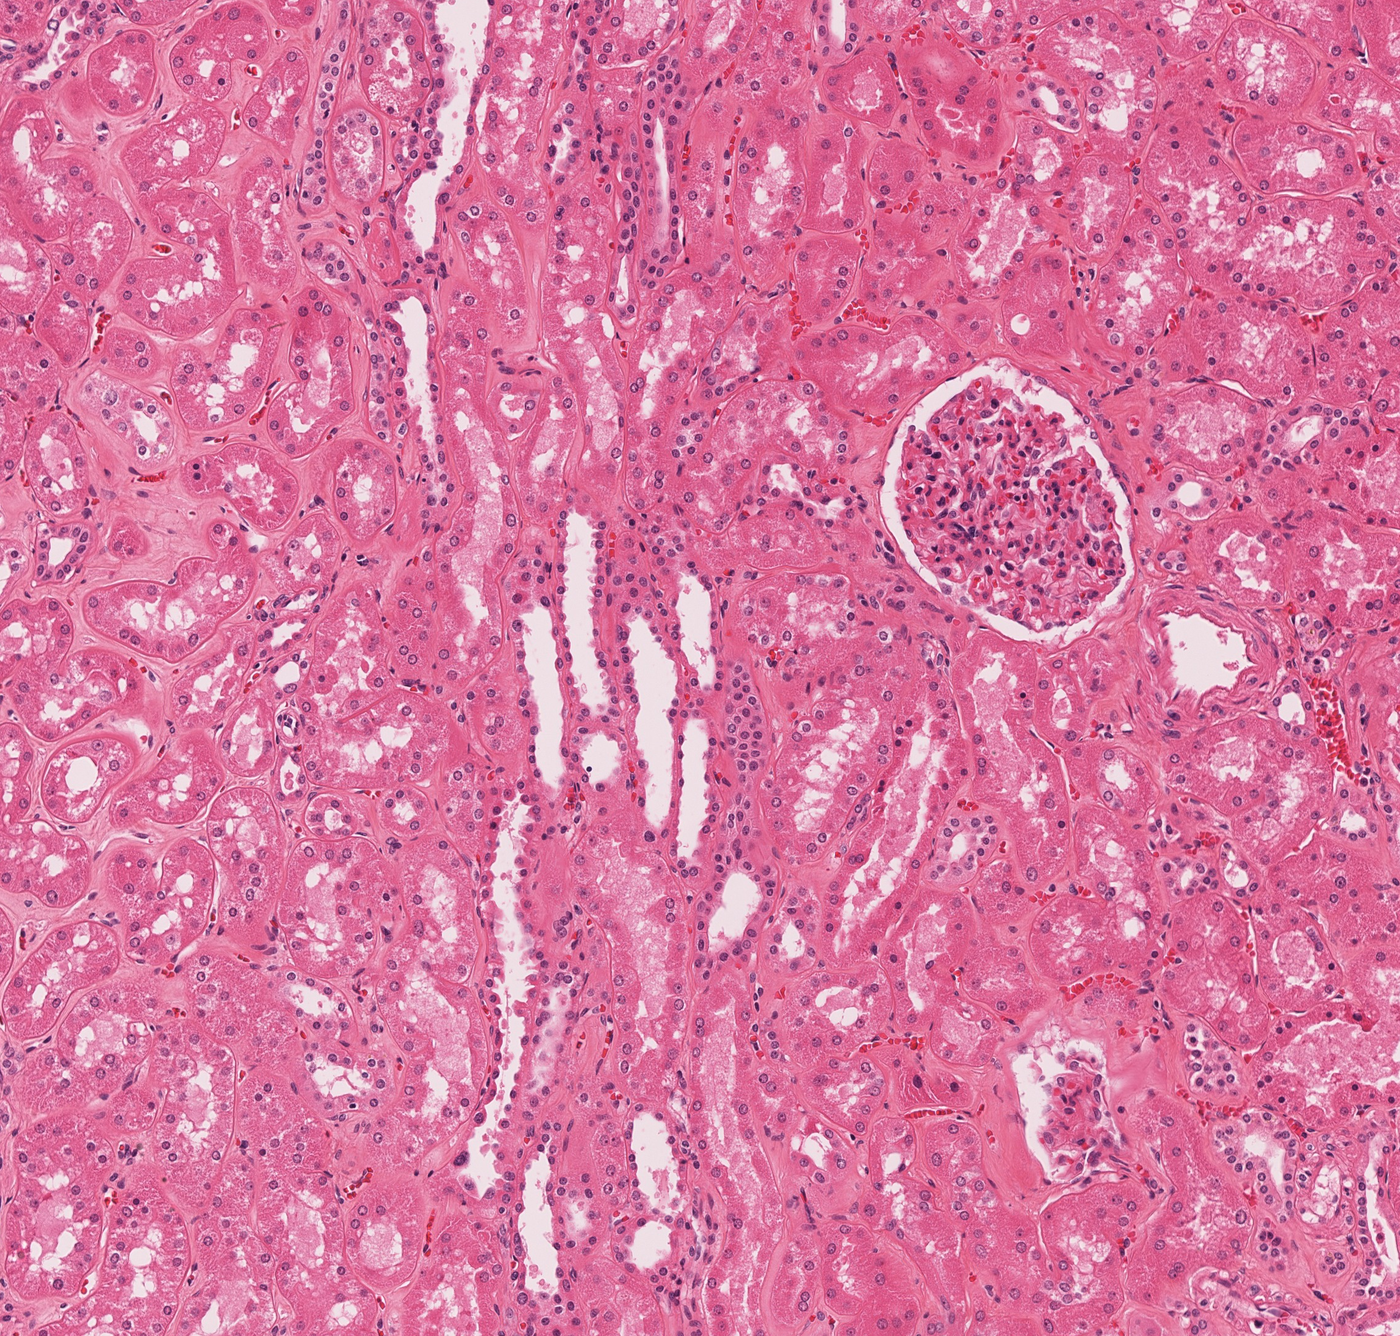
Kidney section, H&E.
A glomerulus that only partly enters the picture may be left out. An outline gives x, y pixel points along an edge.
One non-sclerosed glomerulus.
Non-sclerosed:
- (895, 413) (872, 458) (891, 558) (923, 599) (1013, 644) (1064, 642) (1114, 623) (1143, 583) (1141, 531) (1108, 436) (1079, 390) (985, 359)